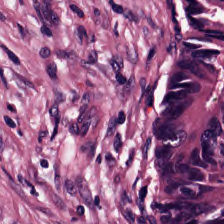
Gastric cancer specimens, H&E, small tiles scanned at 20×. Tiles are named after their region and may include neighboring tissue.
Stroma.
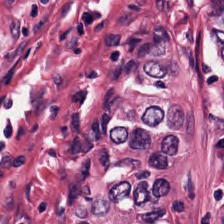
Tumor epithelium.
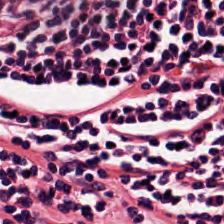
Lymphocyte aggregate.
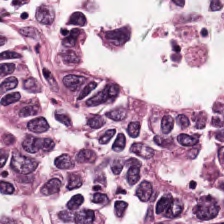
Tumor epithelium.